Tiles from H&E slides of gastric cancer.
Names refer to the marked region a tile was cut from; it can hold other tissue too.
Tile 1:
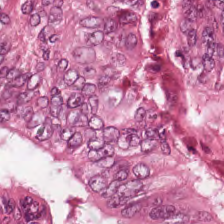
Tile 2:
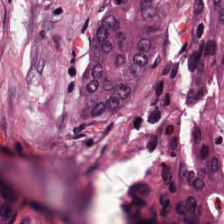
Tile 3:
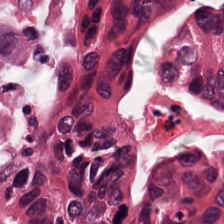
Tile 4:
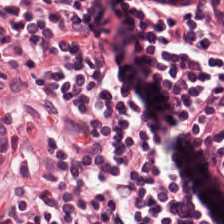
Tile 1: tumor epithelium.
Tile 2: tumor epithelium.
Tile 3: tumor epithelium.
Tile 4: lymphocyte aggregate.